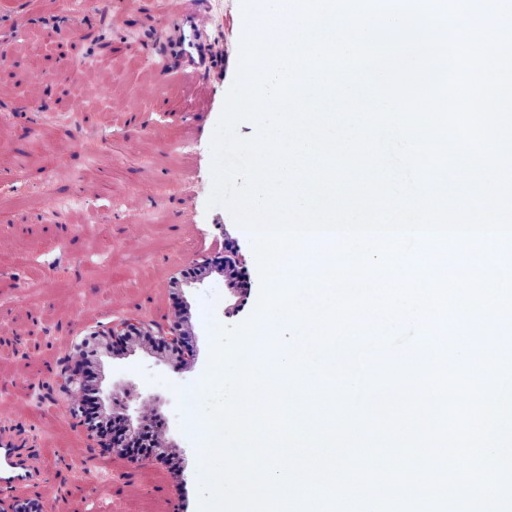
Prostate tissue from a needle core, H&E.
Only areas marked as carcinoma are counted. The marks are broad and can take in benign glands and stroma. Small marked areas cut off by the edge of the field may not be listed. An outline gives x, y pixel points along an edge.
Benign prostatic tissue; no carcinoma.